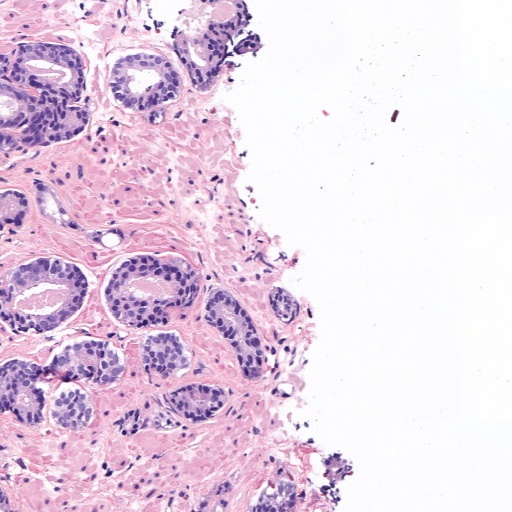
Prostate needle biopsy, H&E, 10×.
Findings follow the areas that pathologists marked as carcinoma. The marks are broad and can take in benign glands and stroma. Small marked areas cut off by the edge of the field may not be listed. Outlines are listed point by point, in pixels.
Diagnosis: adenocarcinoma
Gleason pattern 3: about 15% of the tissue
Pattern 3:
0,274 0,328 12,336 57,331 95,301 104,300 117,324 144,333 168,330 182,319 201,322 234,350 248,384 267,381 272,352 239,292 229,286 208,286 194,264 177,251 122,253 96,267 43,256 7,267